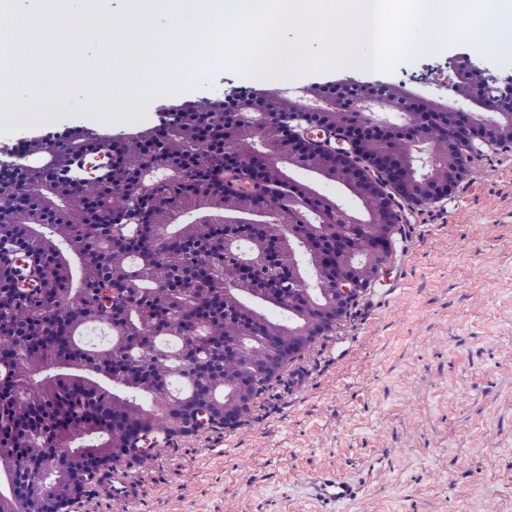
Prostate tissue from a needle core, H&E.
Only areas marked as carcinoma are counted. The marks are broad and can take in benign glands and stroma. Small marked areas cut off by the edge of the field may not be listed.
Diagnosis: prostatic adenocarcinoma
Gleason pattern 4: about 65% of the tissue
Cribriform glands are present.